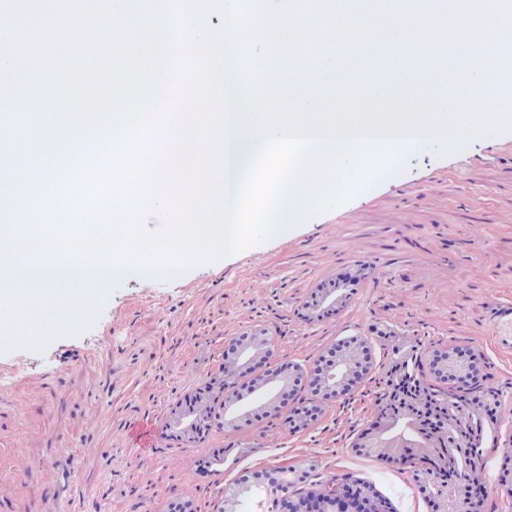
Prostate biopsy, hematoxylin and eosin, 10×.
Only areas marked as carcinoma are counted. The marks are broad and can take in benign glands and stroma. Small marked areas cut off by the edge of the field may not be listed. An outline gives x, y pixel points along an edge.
Diagnosis: prostatic adenocarcinoma
Gleason pattern 4: about 50% of the tissue
Cribriform pattern: absent.
Pattern 4:
511,301 478,297 467,333 362,320 378,261 355,255 329,268 290,307 225,339 164,407 155,449 176,465 192,460 195,482 216,486 302,440 334,446 363,417 354,450 368,464 305,452 241,476 210,500 174,490 153,511 241,511 244,496 254,497 254,511 407,511 377,469 405,485 419,511 511,511